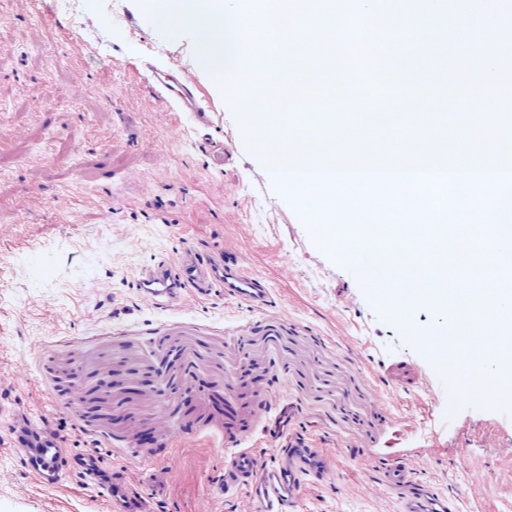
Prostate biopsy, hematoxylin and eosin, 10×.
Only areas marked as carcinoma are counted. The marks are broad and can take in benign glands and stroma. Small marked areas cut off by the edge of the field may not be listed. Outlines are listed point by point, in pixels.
No carcinoma. Benign prostate.